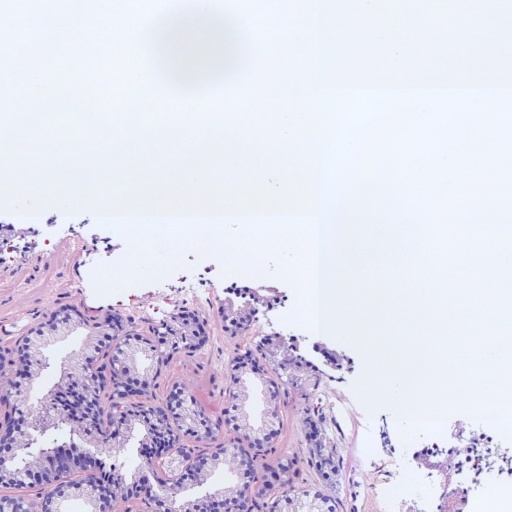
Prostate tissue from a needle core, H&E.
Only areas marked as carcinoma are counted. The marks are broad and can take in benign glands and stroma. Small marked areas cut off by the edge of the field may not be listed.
Prostatic adenocarcinoma, Gleason pattern 3 in nearly all of the tissue.